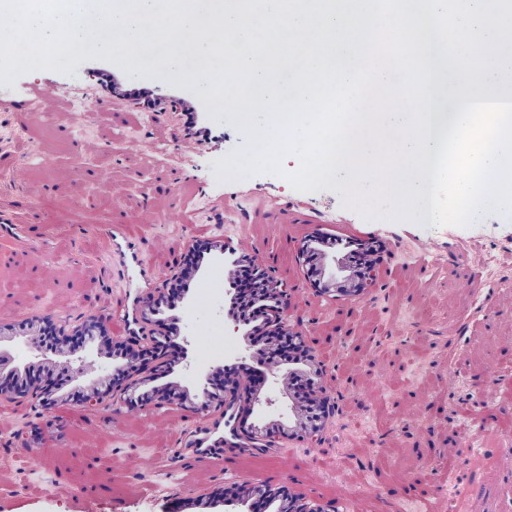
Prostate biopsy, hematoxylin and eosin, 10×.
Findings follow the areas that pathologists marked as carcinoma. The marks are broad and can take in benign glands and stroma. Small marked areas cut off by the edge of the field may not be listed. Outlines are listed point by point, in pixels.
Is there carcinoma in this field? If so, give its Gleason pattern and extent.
No carcinoma. Benign prostate.